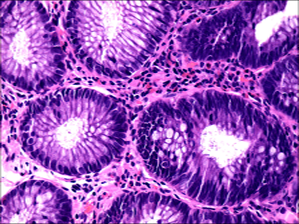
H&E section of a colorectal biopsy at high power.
Impression: low-grade intraepithelial neoplasia.